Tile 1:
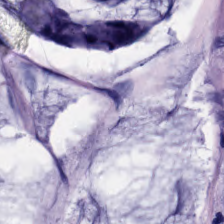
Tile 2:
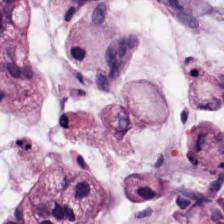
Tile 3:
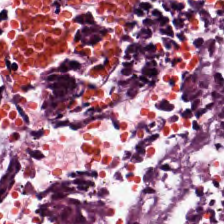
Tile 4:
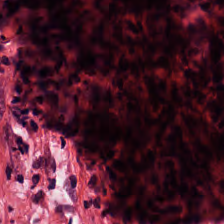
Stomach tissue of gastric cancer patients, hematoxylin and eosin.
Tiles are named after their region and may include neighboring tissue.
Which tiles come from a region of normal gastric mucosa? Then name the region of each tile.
None of them.
Tile 1: mucin.
Tile 2: tumor epithelium.
Tile 3: debris.
Tile 4: debris.